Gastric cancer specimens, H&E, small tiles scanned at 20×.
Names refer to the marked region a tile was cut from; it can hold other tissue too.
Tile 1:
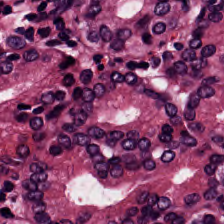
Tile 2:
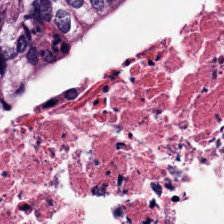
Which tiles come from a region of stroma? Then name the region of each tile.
None of them.
Tile 1: tumor epithelium.
Tile 2: debris.